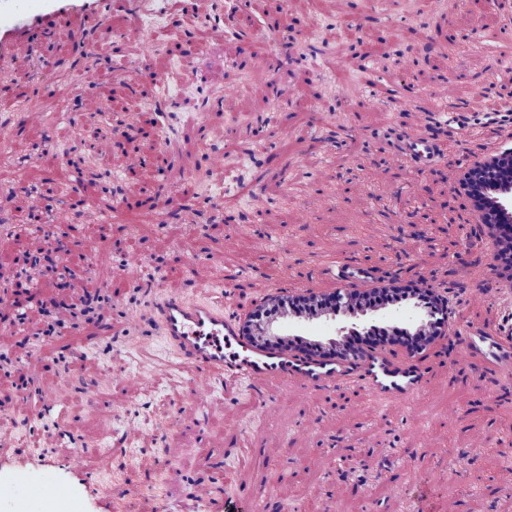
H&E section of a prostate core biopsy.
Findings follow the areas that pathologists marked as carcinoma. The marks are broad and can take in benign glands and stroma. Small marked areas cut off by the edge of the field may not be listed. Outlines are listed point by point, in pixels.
Benign prostatic tissue; no carcinoma.